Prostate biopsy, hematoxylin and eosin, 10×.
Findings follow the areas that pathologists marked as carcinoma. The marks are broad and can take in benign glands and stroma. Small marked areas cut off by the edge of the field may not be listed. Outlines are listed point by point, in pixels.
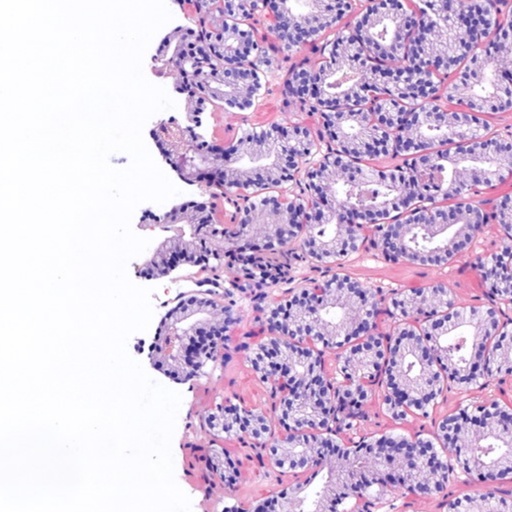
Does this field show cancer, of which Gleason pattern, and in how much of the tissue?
Yes: adenocarcinoma of the prostate, Gleason pattern 3.
Pattern 3 in nearly all of the tissue.
Pattern 3:
(172, 0) (147, 69) (182, 111) (148, 138) (194, 196) (145, 206) (167, 288) (145, 355) (186, 390) (196, 511) (511, 511) (511, 0)